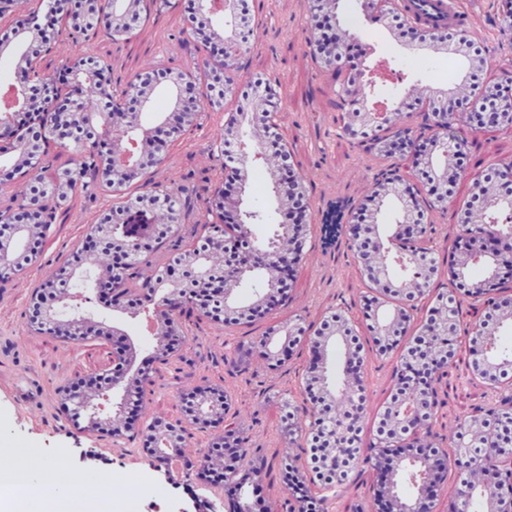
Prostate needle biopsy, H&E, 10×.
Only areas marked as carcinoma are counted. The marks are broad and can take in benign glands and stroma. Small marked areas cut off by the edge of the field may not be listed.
Prostatic adenocarcinoma, Gleason pattern 3 in about 80% of the tissue.